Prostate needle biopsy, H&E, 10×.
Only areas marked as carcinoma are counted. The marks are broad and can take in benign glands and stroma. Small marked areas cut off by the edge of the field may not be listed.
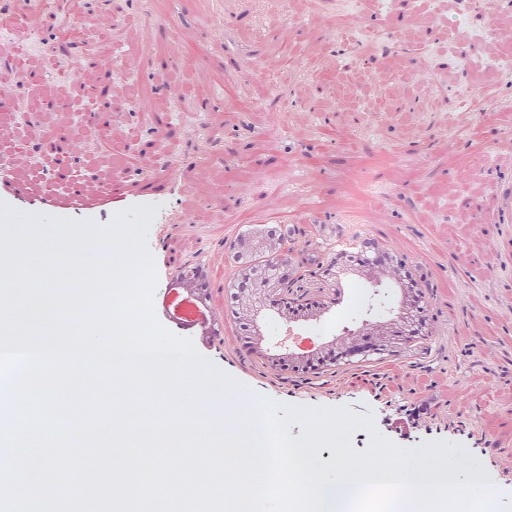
Prostatic adenocarcinoma, Gleason pattern 4 in about 15% and pattern 3 in under 5% of the tissue.
Cribriform pattern: absent.